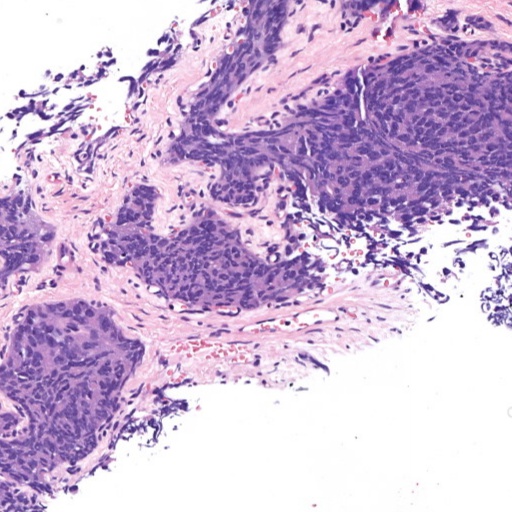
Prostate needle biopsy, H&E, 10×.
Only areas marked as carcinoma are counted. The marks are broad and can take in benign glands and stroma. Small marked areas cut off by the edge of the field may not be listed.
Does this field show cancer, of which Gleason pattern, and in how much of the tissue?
Yes: prostatic adenocarcinoma, Gleason pattern 5.
Pattern 5 in about 50% of the tissue.